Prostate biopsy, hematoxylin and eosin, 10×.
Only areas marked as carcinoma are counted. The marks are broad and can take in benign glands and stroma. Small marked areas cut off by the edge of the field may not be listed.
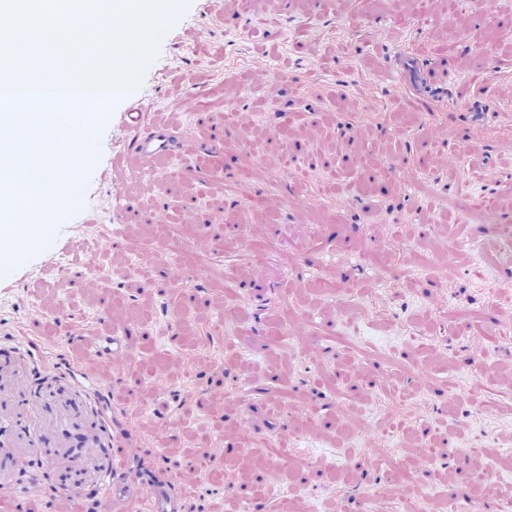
Benign prostatic tissue; no carcinoma.